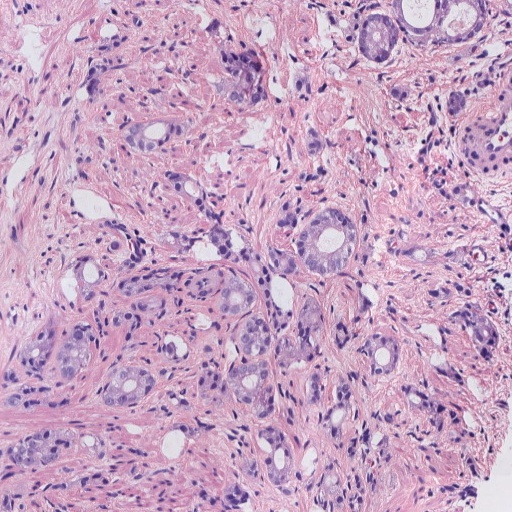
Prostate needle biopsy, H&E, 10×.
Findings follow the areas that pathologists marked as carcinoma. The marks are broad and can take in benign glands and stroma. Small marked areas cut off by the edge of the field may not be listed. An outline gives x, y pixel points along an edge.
Prostatic adenocarcinoma, Gleason pattern 3 in about 65% of the tissue.
Pattern 3:
96,39 74,99 200,226 149,238 102,217 107,241 68,261 23,345 10,353 0,336 0,511 365,511 391,497 403,461 397,423 370,419 371,398 389,381 454,479 425,511 460,511 486,482 490,447 458,402 472,382 458,357 469,346 493,358 503,340 482,309 461,306 474,291 455,279 511,268 511,216 478,183 485,172 470,186 483,235 435,252 404,232 361,233 348,203 308,212 277,204 253,232 210,184 163,165 211,120 313,107 301,154 315,167 347,164 345,149 313,136 319,102 405,58 444,59 444,103 389,87 377,96 419,115 417,178 450,210 462,201 446,163 452,128 511,64 511,48 476,65 460,60 511,17 511,0 430,0 426,22 407,16 421,0 202,0 197,25 222,76 187,113 124,116 107,82 129,36